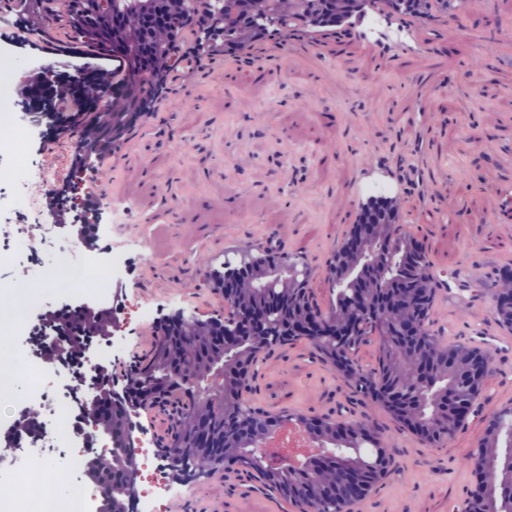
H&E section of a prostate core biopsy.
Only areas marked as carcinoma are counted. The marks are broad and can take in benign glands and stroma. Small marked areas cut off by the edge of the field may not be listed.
Diagnosis: adenocarcinoma of the prostate
Gleason pattern 4: about 40% of the tissue
Cribriform glands are present.